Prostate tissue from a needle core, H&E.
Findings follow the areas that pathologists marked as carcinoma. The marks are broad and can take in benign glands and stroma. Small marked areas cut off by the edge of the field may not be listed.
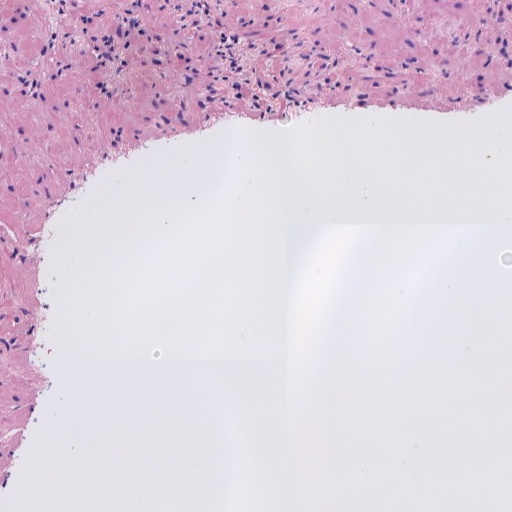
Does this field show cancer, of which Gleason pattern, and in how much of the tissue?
Benign prostatic tissue; no carcinoma.